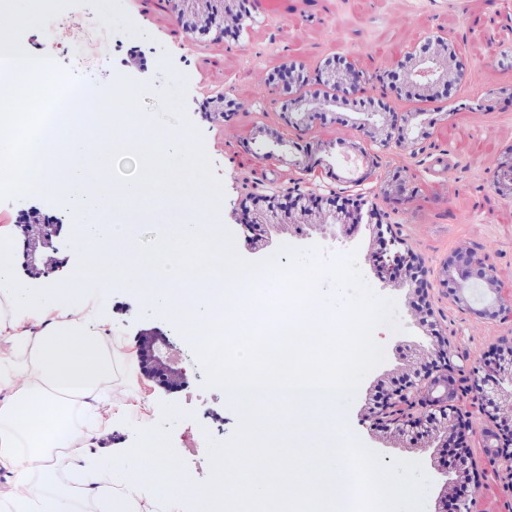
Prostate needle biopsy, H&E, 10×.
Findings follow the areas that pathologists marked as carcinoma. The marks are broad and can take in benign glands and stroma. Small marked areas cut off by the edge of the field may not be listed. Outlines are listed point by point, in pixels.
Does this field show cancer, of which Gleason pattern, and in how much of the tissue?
Yes: prostatic adenocarcinoma, Gleason pattern 3.
Pattern 3 in about 45% of the tissue.
Pattern 3:
165,0 170,16 188,39 223,37 231,47 239,43 245,27 262,7 259,0
203,101 199,116 220,130 264,120 285,125 260,126 239,145 260,172 322,178 344,193 378,176 387,193 413,208 434,204 449,189 464,193 477,211 475,240 444,252 434,268 434,291 446,310 467,323 507,316 511,273 486,250 486,233 496,209 511,197 511,86 482,85 511,74 511,51 490,51 482,71 472,76 440,32 374,67 353,70 331,51 318,53 307,67 275,65 258,82 274,109 226,93
442,343 434,366 417,385 411,410 421,417 444,415 469,403 485,410 495,427 477,423 475,450 484,463 486,478 503,486 511,501 511,334 488,337 479,356 470,355 459,343